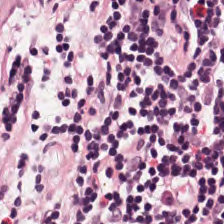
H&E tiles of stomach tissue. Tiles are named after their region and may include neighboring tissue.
Region of lymphocyte aggregate.
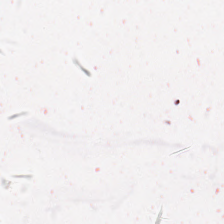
Region of mucin.
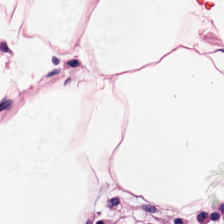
Region of adipose tissue.
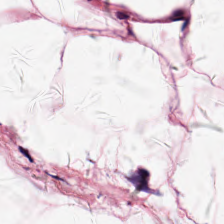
Region of adipose tissue.